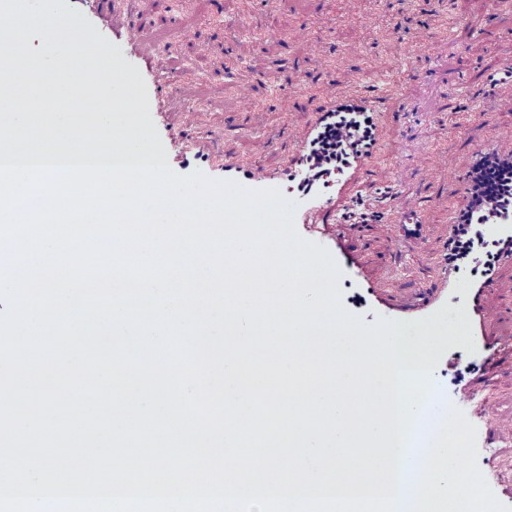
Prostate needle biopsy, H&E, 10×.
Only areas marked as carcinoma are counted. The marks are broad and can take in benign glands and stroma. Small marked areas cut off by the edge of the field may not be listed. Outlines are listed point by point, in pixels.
No carcinoma. Benign prostate.